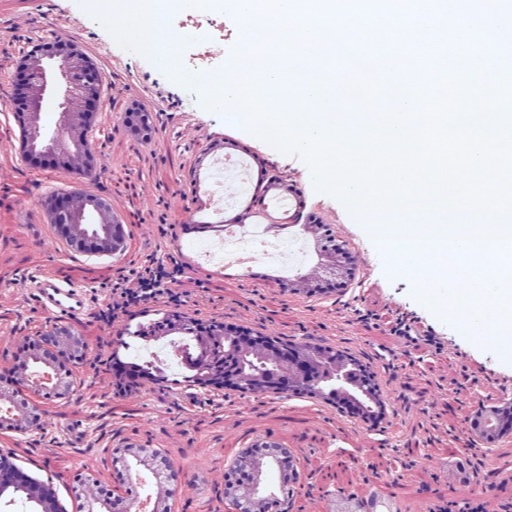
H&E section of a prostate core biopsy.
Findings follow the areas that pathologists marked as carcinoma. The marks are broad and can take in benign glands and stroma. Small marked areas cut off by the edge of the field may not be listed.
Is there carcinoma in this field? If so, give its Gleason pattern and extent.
Yes: adenocarcinoma of the prostate, Gleason pattern 3.
Pattern 3 in about 10% of the tissue.